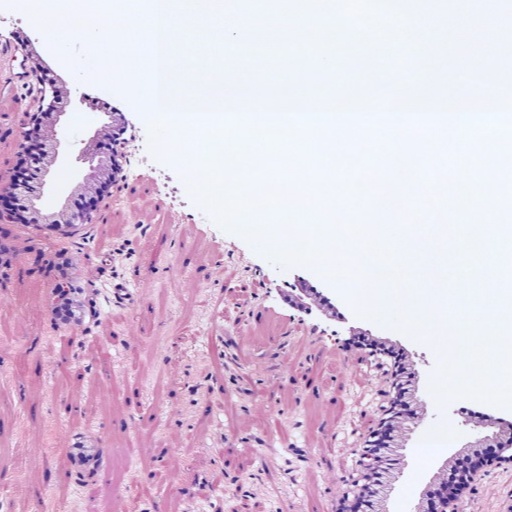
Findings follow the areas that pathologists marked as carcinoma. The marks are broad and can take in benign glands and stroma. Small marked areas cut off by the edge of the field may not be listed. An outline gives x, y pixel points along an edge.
Prostate biopsy, hematoxylin and eosin, 10×.
Benign prostatic tissue; no carcinoma.